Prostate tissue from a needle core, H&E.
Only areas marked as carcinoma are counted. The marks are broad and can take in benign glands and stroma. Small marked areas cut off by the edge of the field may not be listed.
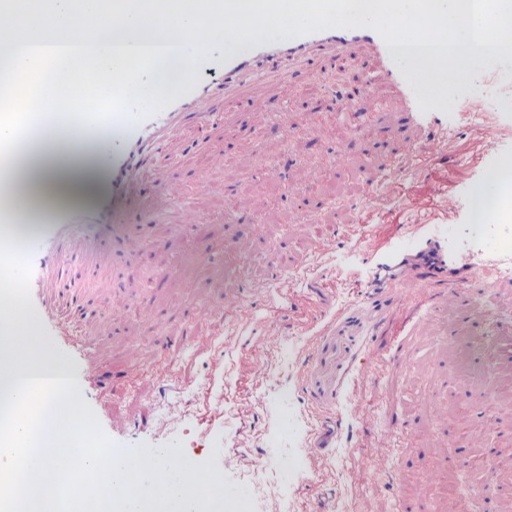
No carcinoma. Benign prostate.